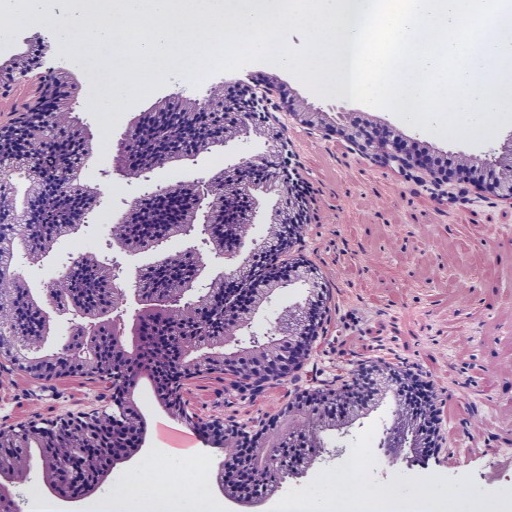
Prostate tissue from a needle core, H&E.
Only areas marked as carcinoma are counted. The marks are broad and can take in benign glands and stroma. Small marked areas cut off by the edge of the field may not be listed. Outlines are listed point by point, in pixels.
Benign prostatic tissue; no carcinoma.